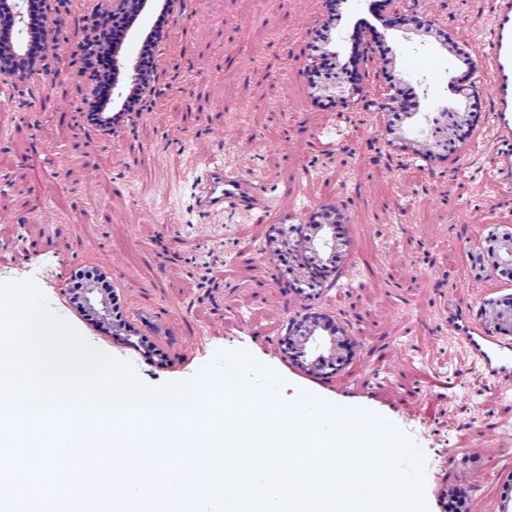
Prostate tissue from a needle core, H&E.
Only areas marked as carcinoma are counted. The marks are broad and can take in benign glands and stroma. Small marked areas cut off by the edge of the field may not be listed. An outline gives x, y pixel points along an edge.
Adenocarcinoma, Gleason pattern 3 in under 5% of the tissue.
Pattern 3:
68,274 62,285 64,295 90,329 132,349 158,368 173,367 173,360 161,348 124,321 118,307 117,290 108,271 98,264 85,263
496,214 480,225 477,235 494,271 501,278 470,296 465,309 466,316 480,331 492,336 511,336 511,214